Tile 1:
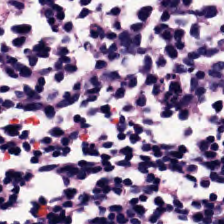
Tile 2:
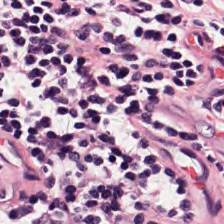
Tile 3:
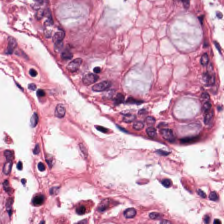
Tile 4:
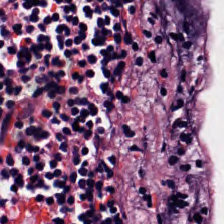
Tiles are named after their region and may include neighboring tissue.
Tiles from H&E slides of gastric cancer.
Tile 1: lymphocyte aggregate.
Tile 2: lymphocyte aggregate.
Tile 3: normal gastric mucosa.
Tile 4: lymphocyte aggregate.